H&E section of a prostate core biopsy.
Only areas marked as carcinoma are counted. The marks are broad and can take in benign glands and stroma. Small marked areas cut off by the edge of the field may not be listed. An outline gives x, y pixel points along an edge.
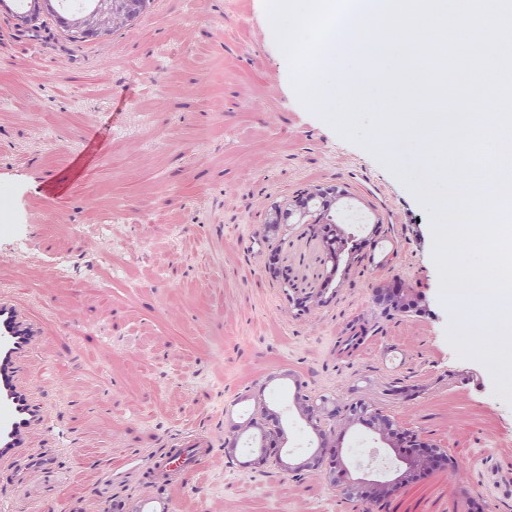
Diagnosis: adenocarcinoma
Gleason pattern 3: about 15% of the tissue
Gleason pattern 4: under 5% of the tissue
Pattern 3:
511,511 511,502 485,495 462,478 451,451 370,403 366,390 393,376 407,358 392,337 383,374 376,381 360,377 345,393 346,408 325,388 308,398 293,367 270,368 255,390 229,401 223,411 226,449 208,459 208,464 226,461 240,471 269,463 289,475 317,472 321,466 338,494 355,504 382,500 423,477 447,472 459,486 465,511
260,202 254,225 263,253 263,266 268,276 278,285 284,308 291,322 304,321 308,313 308,303 299,288 279,268 277,250 280,244 300,227 316,226 330,233 337,249 334,272 324,294 320,297 318,309 327,312 331,310 346,270 356,260 368,255 373,266 381,271 379,284 373,290 373,302 390,331 391,325 402,315 408,315 424,324 436,323 437,312 427,296 419,288 396,277 398,247 386,234 390,222 377,204 369,198 345,188 313,185 275,191
Pattern 4:
0,0 4,9 22,24 34,25 41,15 45,14 63,35 76,42 94,43 125,27 142,14 153,1 91,0 91,8 85,13 64,14 57,8 57,0 25,0 24,7 14,7 13,0